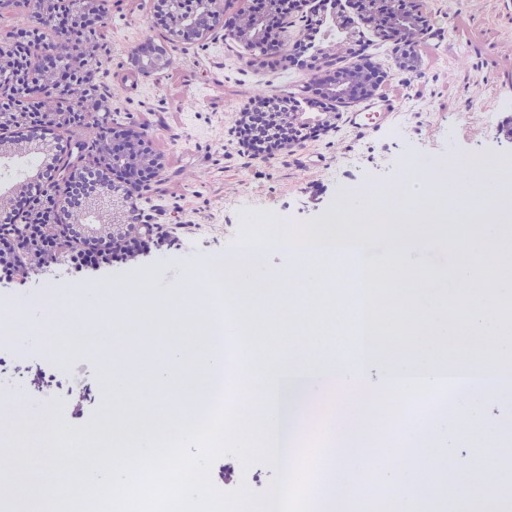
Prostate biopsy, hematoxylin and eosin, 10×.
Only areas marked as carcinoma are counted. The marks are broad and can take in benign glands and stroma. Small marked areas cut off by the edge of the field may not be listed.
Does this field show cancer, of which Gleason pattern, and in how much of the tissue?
Yes: prostatic adenocarcinoma, Gleason patterns 4 and 3.
Pattern 4 in about 75% and pattern 3 in under 5% of the tissue.
No cribriform glands.